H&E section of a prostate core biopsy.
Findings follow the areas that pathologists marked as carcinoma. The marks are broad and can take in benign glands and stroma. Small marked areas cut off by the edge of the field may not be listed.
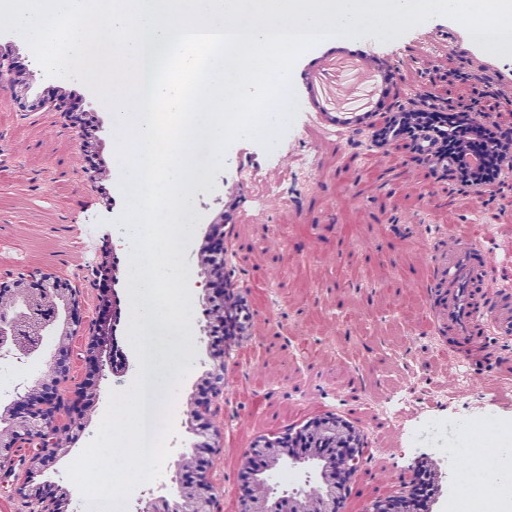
Benign prostatic tissue; no carcinoma.